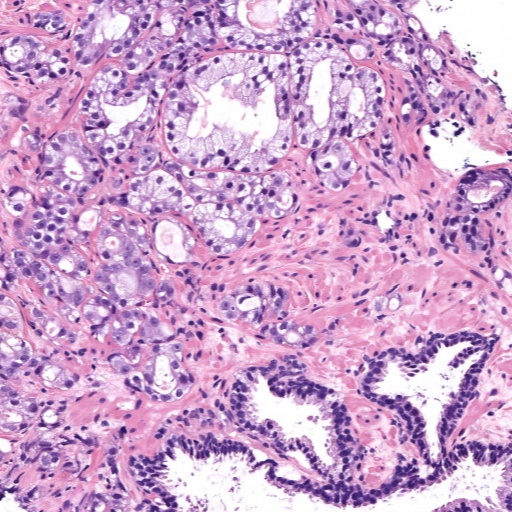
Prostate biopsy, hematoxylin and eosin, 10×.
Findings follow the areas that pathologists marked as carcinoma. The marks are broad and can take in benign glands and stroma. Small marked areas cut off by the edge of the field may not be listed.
Prostatic adenocarcinoma, Gleason pattern 4 in about 35% and pattern 3 in about 10% of the tissue.